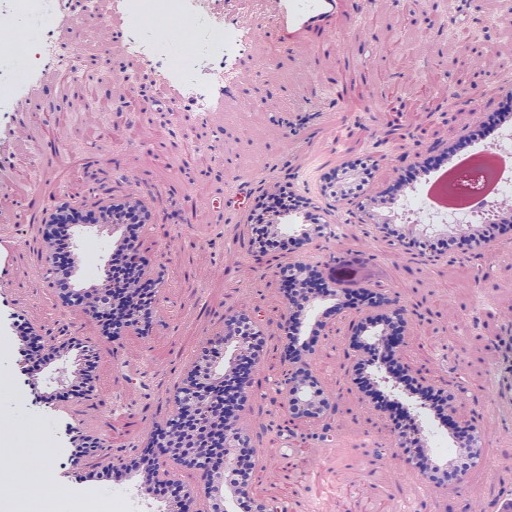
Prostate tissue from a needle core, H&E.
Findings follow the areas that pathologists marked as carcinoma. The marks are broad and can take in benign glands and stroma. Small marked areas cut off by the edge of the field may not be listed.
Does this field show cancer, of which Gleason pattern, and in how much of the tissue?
No carcinoma. Benign prostate.